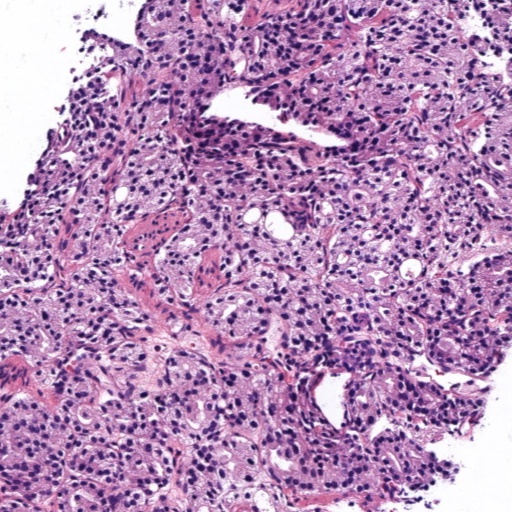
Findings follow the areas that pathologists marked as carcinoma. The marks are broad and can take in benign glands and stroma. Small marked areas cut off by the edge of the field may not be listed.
Prostate tissue from a needle core, H&E.
Prostatic adenocarcinoma, Gleason pattern 4 in nearly all of the tissue.